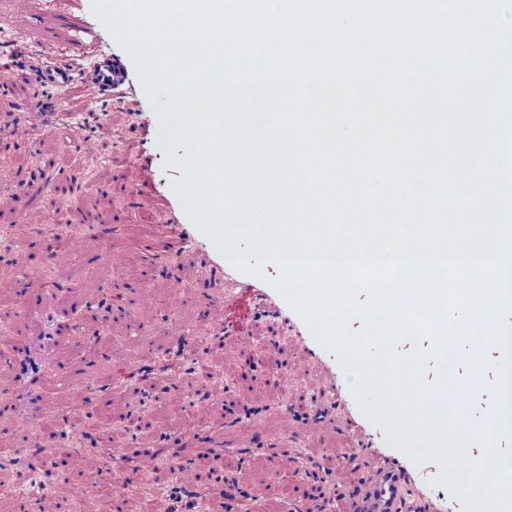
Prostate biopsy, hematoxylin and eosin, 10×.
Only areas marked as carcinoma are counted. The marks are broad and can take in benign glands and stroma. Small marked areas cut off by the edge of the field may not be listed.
No carcinoma. Benign prostate.